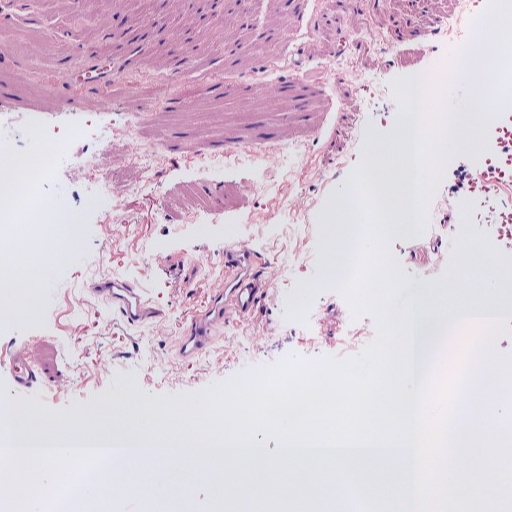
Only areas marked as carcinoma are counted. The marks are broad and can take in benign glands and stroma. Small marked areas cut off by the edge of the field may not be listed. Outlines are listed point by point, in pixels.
H&E section of a prostate core biopsy.
Benign prostatic tissue; no carcinoma.